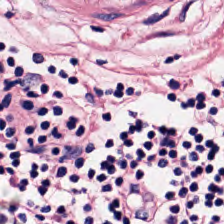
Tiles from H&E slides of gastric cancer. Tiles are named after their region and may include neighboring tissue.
Tissue type: lymphocyte aggregate.
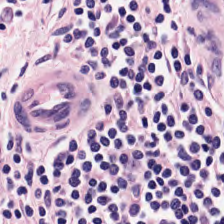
Tissue type: lymphocyte aggregate.